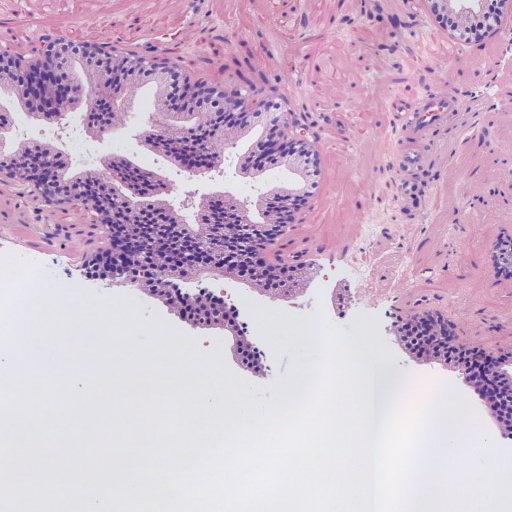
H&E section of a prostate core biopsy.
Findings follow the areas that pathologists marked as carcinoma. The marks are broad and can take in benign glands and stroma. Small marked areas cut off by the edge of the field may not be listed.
No carcinoma. Benign prostate.